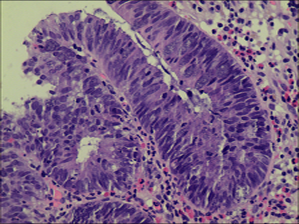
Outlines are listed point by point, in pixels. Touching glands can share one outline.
Colorectal biopsy, H&E, 400×.
Epithelium:
266,111 231,55 156,0 106,1 189,89 210,96 210,110 189,110 113,24 82,11 51,14 24,42 35,72 55,86 45,106 27,101 19,120 0,115 0,223 31,223 22,209 43,199 47,189 17,157 18,150 35,154 44,171 72,194 110,192 134,170 136,128 120,118 121,106 76,58 73,43 98,55 138,120 154,130 177,187 205,210 230,211 249,187 262,181 270,159
63,223 153,223 150,216 130,204 103,201 82,204 68,212
Diagnosis: high-grade dysplasia (intraepithelial neoplasia).